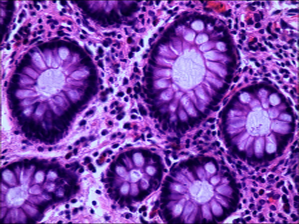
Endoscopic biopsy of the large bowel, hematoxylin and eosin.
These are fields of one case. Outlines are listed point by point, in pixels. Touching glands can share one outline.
Glands in the picture above:
14,0 0,0 0,41 9,29
77,177 61,165 37,158 0,168 0,223 37,223 53,205 75,195 79,189
63,40 36,44 10,77 7,102 12,115 36,142 56,143 96,92 92,61 80,46
71,0 85,18 102,26 119,22 139,9 139,0
157,154 146,148 129,148 109,165 103,183 109,196 120,207 141,201 160,181 163,165
213,16 193,13 176,20 151,44 141,96 168,131 197,126 231,82 232,38
228,168 205,156 188,158 175,166 163,182 159,200 166,223 222,223 238,200 238,189
263,84 240,89 222,110 225,145 249,164 280,155 293,137 292,109 282,94
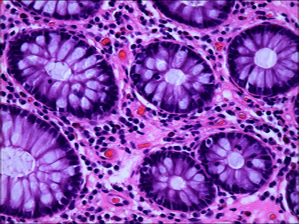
Glands in the picture above:
0,102 0,212 51,216 76,196 77,156 47,122
9,49 14,77 46,106 90,117 114,104 111,66 86,42 67,33 34,31
16,0 37,13 59,19 92,16 99,6 99,0
137,54 130,77 144,97 170,112 186,112 211,100 214,92 212,72 192,50 162,42 151,43
144,159 139,188 158,204 186,211 211,203 211,179 191,158 176,151 157,151
152,0 167,17 199,28 224,21 234,0
202,142 200,155 206,170 217,184 228,191 249,192 260,187 271,172 270,158 262,145 251,136 218,133 211,135 213,141 210,146
234,37 227,61 238,85 265,96 284,93 298,85 298,35 286,27 260,24
297,170 286,187 286,199 288,206 298,218 298,170
Findings: benign colorectal glands without dysplasia.